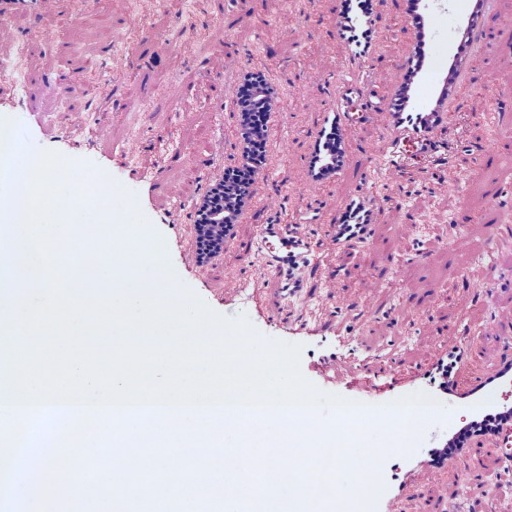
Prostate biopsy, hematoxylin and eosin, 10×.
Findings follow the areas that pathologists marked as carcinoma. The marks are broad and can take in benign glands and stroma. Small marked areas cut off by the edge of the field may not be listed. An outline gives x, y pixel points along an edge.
Benign prostatic tissue; no carcinoma.